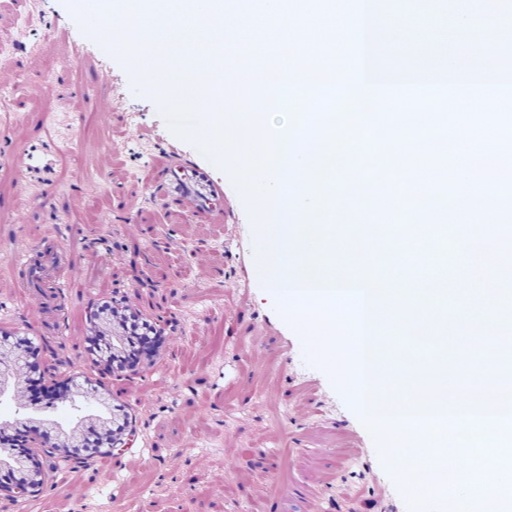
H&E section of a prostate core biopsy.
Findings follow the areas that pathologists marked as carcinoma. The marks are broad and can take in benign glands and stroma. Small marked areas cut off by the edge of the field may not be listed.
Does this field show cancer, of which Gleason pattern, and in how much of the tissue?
Benign prostatic tissue; no carcinoma.